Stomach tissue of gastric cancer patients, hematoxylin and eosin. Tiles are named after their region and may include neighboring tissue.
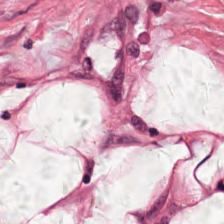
Tissue class: mucin.
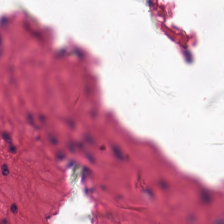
Tissue class: smooth muscle.
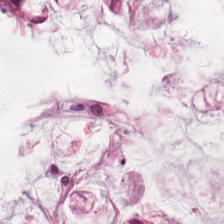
Tissue class: mucin.
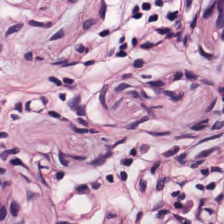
Tissue class: stroma.